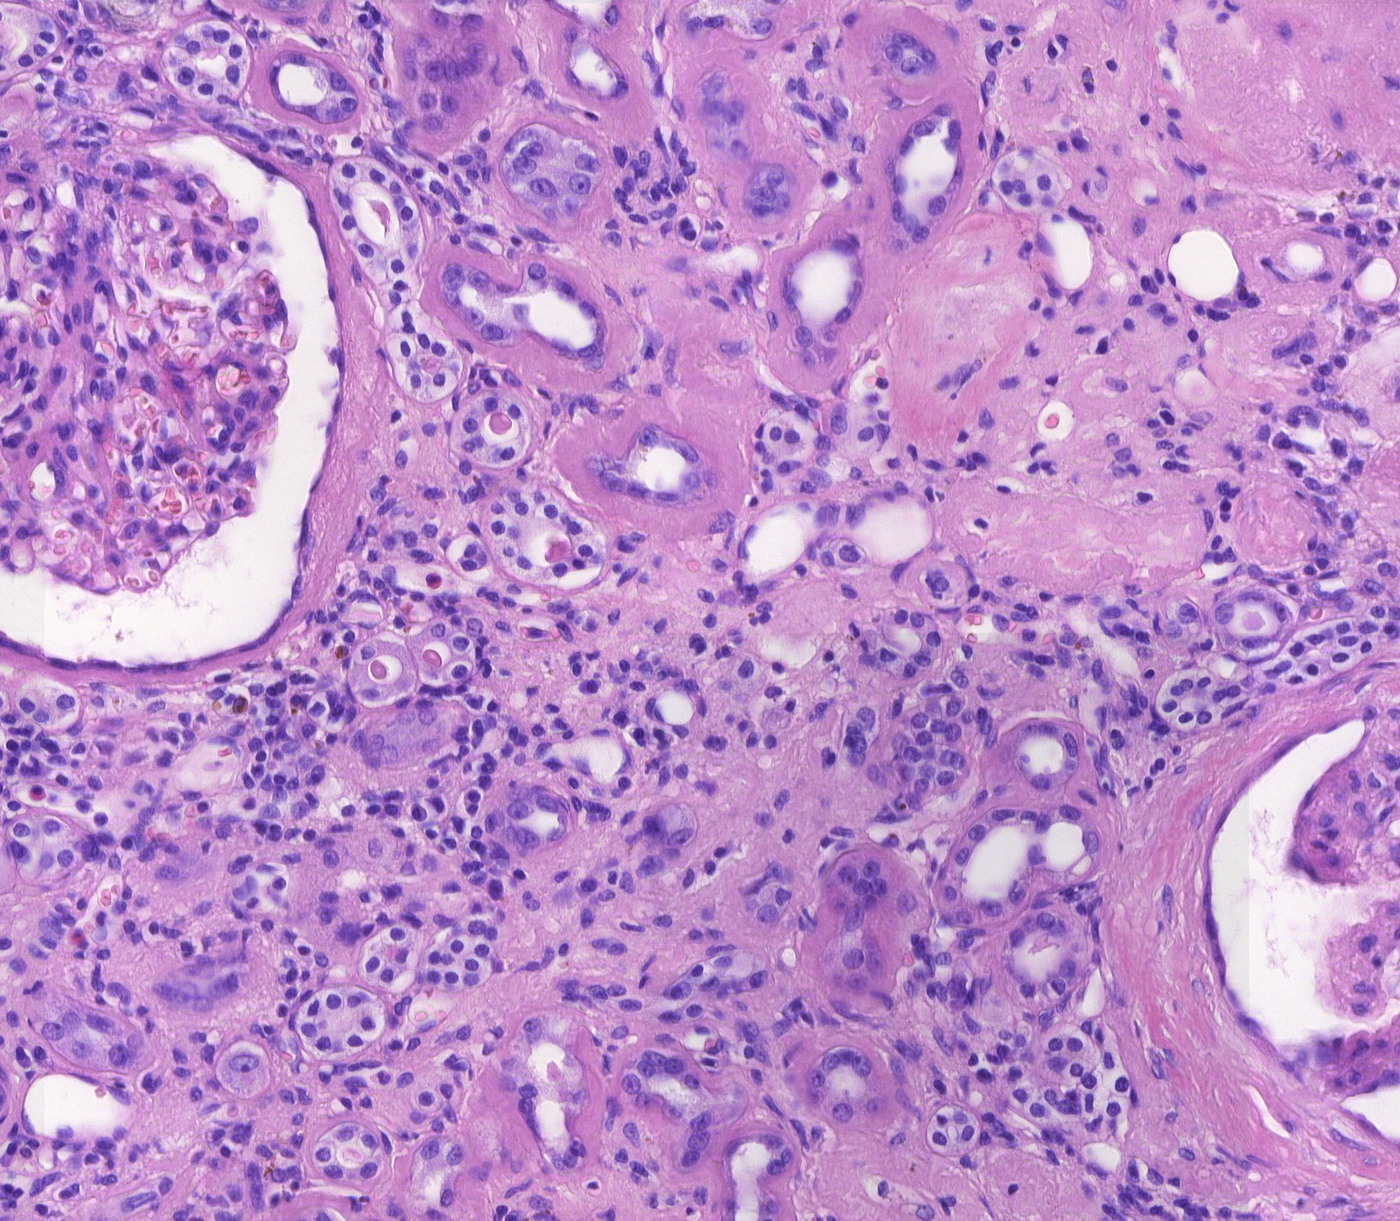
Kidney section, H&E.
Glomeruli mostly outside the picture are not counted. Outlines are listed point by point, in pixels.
Non-sclerosed glomerulus: (0, 115) (0, 651) (93, 682) (235, 672) (345, 587) (396, 452) (329, 182) (204, 107) (cut by the edge)
Non-sclerosed glomerulus: (1347, 681) (1222, 750) (1142, 865) (1138, 1006) (1225, 1121) (1399, 1186) (1399, 681) (cut by the edge)
2 glomeruli, none sclerotic.